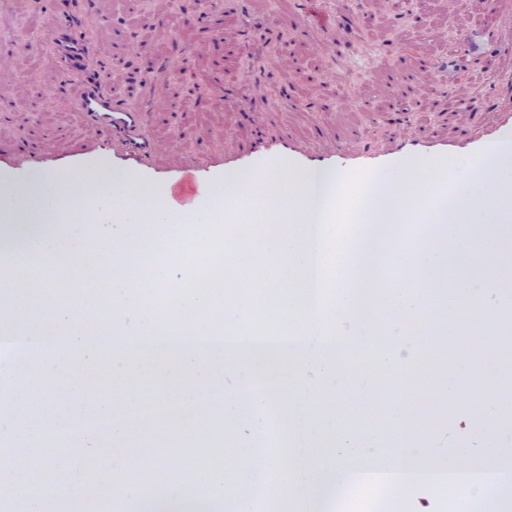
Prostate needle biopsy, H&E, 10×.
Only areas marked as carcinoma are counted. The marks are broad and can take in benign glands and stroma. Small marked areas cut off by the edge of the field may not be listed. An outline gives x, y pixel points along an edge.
Prostatic adenocarcinoma, Gleason pattern 5 in under 5% of the tissue.
Pattern 5:
498,0 473,33 447,57 435,79 437,83 449,83 483,75 501,60 509,59 502,79 502,101 505,106 511,106 511,0